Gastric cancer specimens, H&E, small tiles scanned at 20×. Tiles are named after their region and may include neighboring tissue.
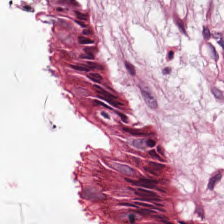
Region of normal gastric mucosa.
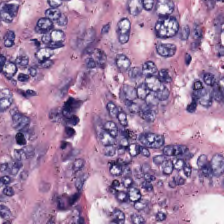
Region of tumor epithelium.